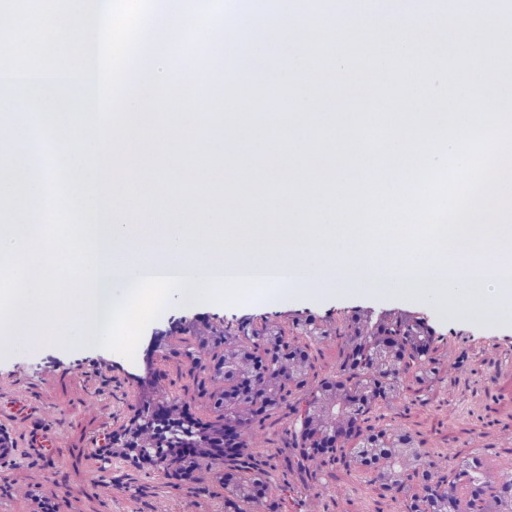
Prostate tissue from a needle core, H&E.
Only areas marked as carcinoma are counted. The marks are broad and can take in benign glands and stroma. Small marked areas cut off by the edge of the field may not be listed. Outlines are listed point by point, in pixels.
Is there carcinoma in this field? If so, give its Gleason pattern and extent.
Yes: adenocarcinoma, Gleason patterns 4 and 5.
Pattern 4 in about 40% and pattern 5 in about 10% of the tissue.
Cribriform pattern: absent.
Pattern 4:
157,342 158,359 188,374 188,400 196,406 217,385 223,388 211,402 218,420 255,422 299,406 302,462 325,460 348,443 349,475 365,478 379,502 400,499 414,480 405,511 454,511 456,499 465,500 463,511 511,511 511,441 438,460 414,418 442,397 435,326 421,314 330,308 263,323 218,314 177,326
Pattern 5:
81,460 119,474 134,497 158,501 174,508 175,503 164,491 147,484 148,478 154,478 173,468 200,462 226,464 239,456 241,451 228,431 209,423 140,416 129,418 114,439 94,445
280,499 269,484 262,467 239,470 251,472 251,475 218,472 211,474 205,480 205,491 211,496 214,505 225,511 280,510